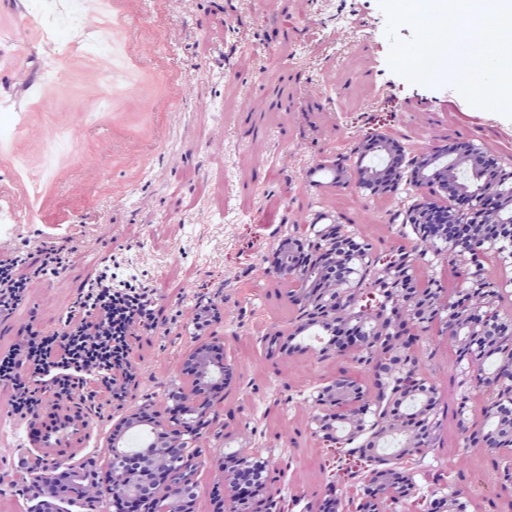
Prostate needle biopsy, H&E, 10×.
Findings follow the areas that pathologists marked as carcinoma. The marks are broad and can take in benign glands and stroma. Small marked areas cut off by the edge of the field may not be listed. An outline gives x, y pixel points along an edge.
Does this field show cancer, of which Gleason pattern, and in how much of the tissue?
Yes: adenocarcinoma of the prostate, Gleason pattern 4.
Pattern 4 in about 20% of the tissue.
No cribriform glands.
Pattern 4:
21,511 475,511 392,467 295,482 273,452 228,454 141,413 120,420 101,449 28,483
468,136 428,148 381,228 440,303 454,397 511,498 511,148